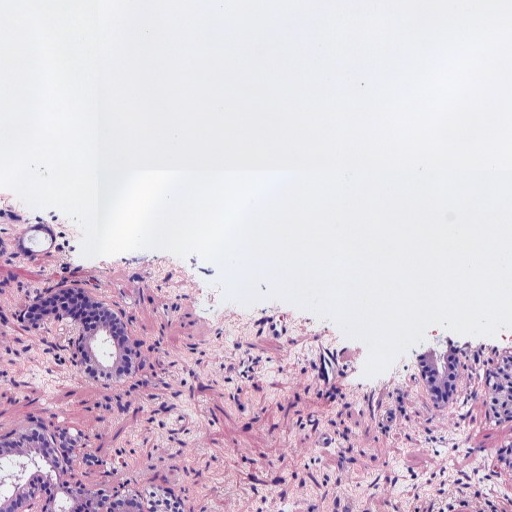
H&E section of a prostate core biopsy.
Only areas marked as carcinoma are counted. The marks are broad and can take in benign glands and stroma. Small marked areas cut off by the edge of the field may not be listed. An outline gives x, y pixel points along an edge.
Prostatic adenocarcinoma, Gleason pattern 4 in under 5% of the tissue.
No cribriform glands.
Pattern 4:
(499, 337) (469, 354) (479, 408) (489, 423) (489, 434) (474, 448) (473, 458) (487, 470) (511, 475) (511, 337)